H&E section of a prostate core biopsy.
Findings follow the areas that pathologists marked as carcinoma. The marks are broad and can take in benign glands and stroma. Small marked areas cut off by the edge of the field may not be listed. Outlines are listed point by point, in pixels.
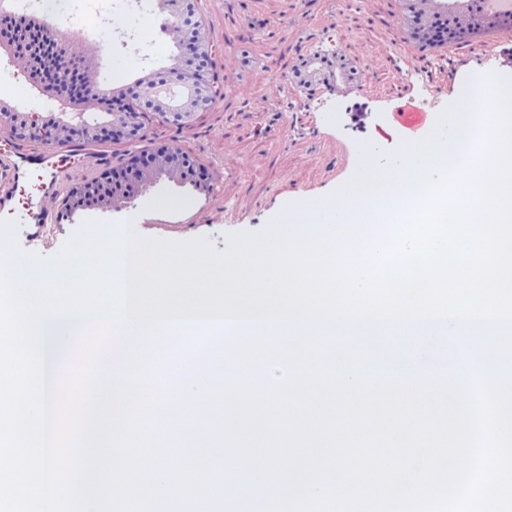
Prostatic adenocarcinoma, Gleason pattern 4 in about 60% of the tissue.
Pattern 4:
0,0 0,59 13,80 24,81 44,98 43,108 18,107 0,96 0,133 45,150 130,152 120,165 54,211 49,230 90,206 125,204 158,177 174,177 209,193 217,188 220,159 185,130 221,106 229,80 239,96 249,80 270,77 278,94 249,96 239,102 233,118 257,121 247,139 278,131 296,97 314,103 354,95 366,86 360,61 345,48 346,30 330,10 330,0 285,0 281,8 268,12 243,7 240,17 246,36 227,41 223,50 216,49 209,13 200,0 153,0 156,28 169,40 166,62 150,64 144,73 114,85 102,84 105,47 99,39 89,37 81,27 60,26 29,10 8,8 7,0
383,0 393,45 406,56 461,50 511,31 511,0